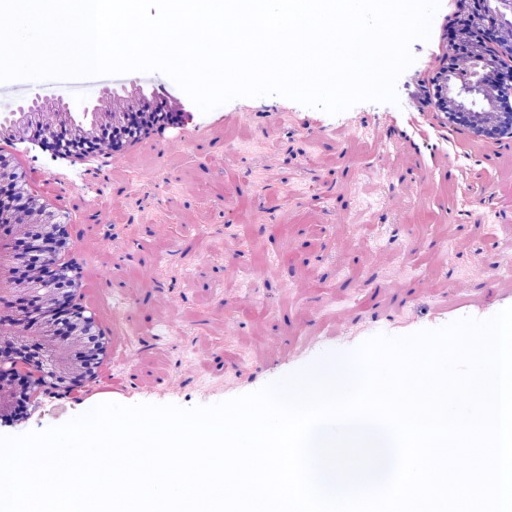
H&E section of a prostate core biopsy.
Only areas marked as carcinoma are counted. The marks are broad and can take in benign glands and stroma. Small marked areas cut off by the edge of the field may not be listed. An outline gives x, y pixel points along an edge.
Prostatic adenocarcinoma, Gleason pattern 3 in about 10% of the tissue.
Pattern 3:
446,0 435,47 417,41 422,66 411,73 411,87 463,143 511,143 511,0